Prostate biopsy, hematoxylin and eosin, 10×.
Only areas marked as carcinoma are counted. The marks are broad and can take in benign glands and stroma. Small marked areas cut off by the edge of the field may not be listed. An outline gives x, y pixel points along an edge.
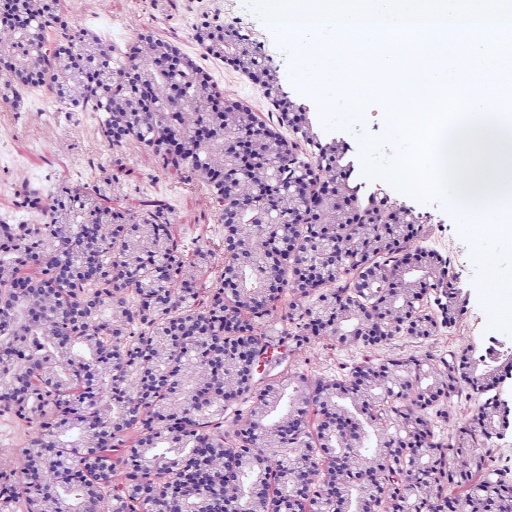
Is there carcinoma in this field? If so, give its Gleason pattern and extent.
Yes: prostatic adenocarcinoma, Gleason pattern 4.
Pattern 4 in nearly all of the tissue.
Pattern 4:
(0, 0) (0, 511) (511, 511) (511, 340) (477, 337) (466, 250) (356, 179) (238, 0)